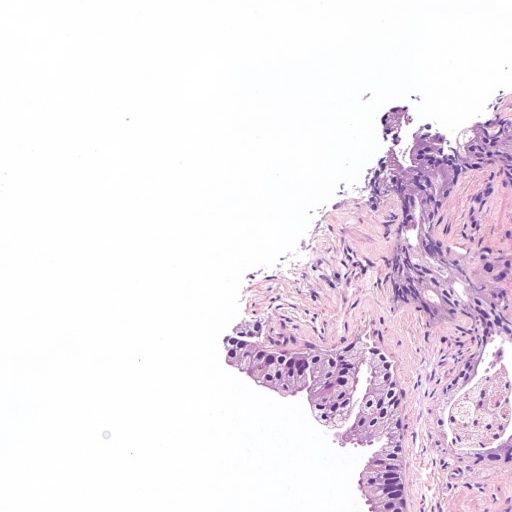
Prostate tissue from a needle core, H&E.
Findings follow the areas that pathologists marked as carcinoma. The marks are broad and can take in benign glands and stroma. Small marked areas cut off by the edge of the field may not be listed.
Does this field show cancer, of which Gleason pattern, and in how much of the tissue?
Yes: adenocarcinoma of the prostate, Gleason pattern 4.
Pattern 4 in about 5% of the tissue.
No cribriform glands.